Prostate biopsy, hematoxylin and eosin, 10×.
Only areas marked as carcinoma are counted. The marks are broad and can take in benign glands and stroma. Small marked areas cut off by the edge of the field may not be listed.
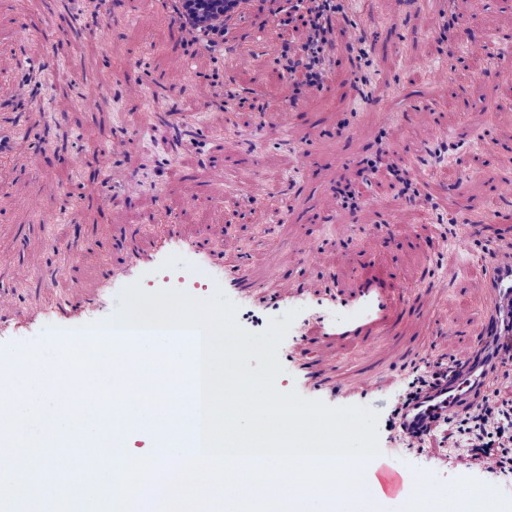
Benign prostatic tissue; no carcinoma.